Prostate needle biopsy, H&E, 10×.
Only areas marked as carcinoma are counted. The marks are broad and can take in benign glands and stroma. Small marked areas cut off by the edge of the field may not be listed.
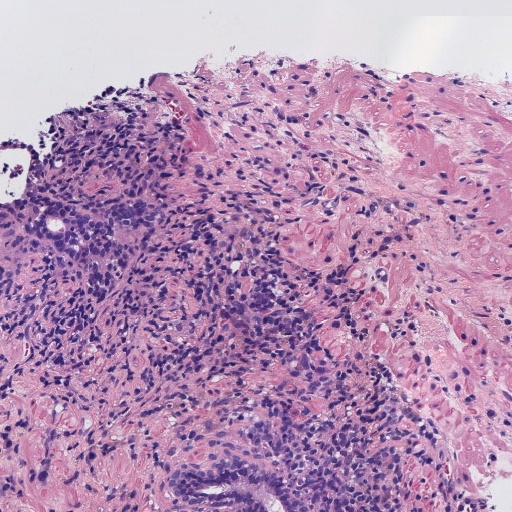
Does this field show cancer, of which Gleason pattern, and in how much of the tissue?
Benign prostatic tissue; no carcinoma.